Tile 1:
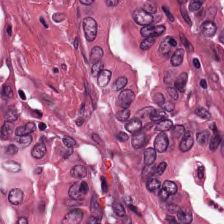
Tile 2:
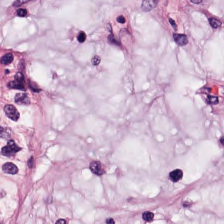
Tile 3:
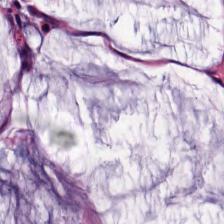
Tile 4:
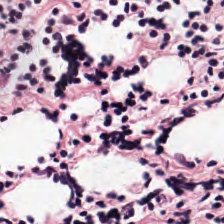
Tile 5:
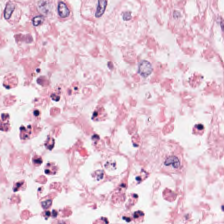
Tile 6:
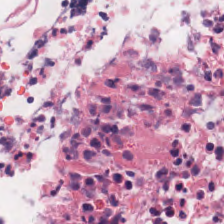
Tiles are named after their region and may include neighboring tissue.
Tiles from H&E slides of gastric cancer.
Tile 1: tumor epithelium.
Tile 2: mucin.
Tile 3: mucin.
Tile 4: lymphocyte aggregate.
Tile 5: debris.
Tile 6: debris.